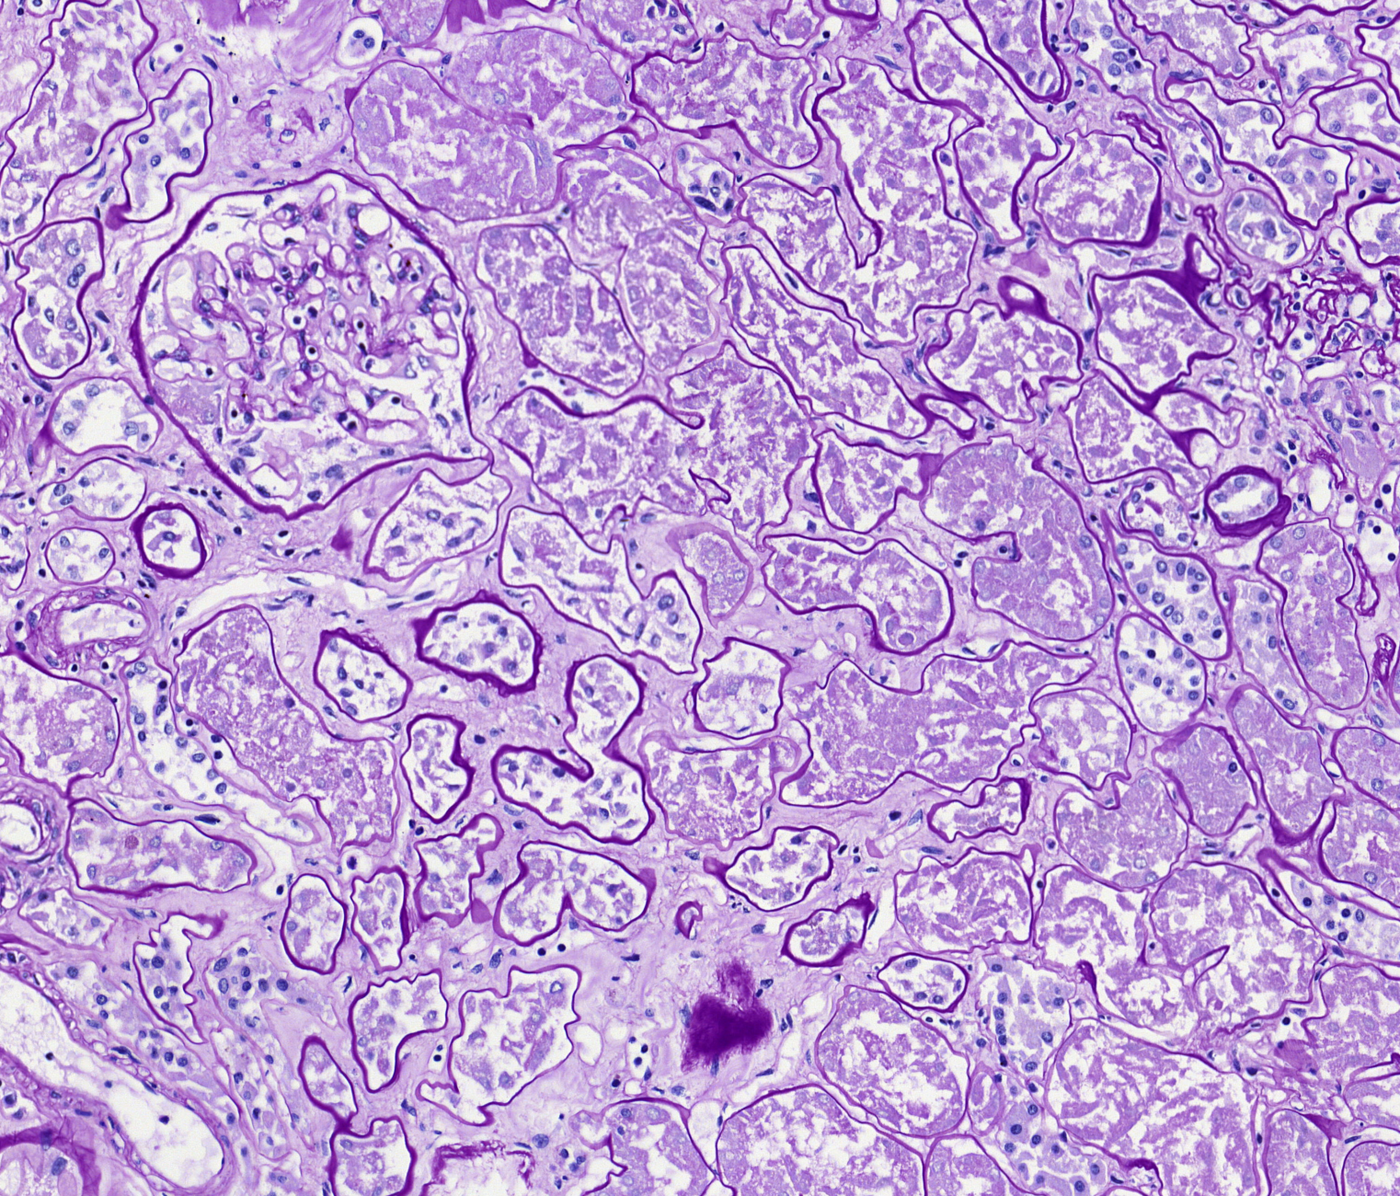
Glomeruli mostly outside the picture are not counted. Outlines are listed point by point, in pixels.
Kidney tissue, PAS stain.
One normal glomerulus.
Normal:
- 461,243 360,169 259,177 156,255 138,379 205,482 325,510 446,476 494,363